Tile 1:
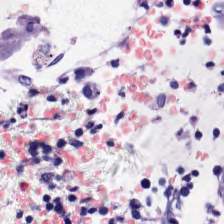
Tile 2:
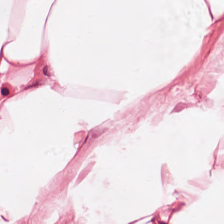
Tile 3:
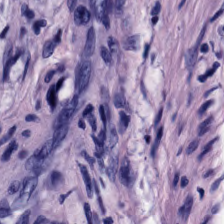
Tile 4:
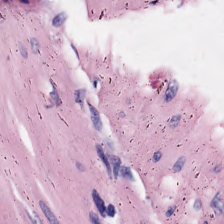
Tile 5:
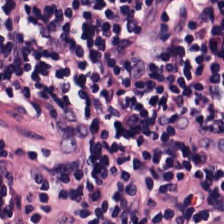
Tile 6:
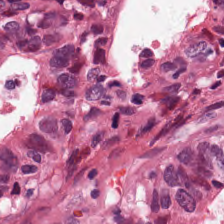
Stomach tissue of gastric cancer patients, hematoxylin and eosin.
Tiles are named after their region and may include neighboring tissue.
Tile 1: debris.
Tile 2: adipose tissue.
Tile 3: stroma.
Tile 4: smooth muscle.
Tile 5: lymphocyte aggregate.
Tile 6: tumor epithelium.